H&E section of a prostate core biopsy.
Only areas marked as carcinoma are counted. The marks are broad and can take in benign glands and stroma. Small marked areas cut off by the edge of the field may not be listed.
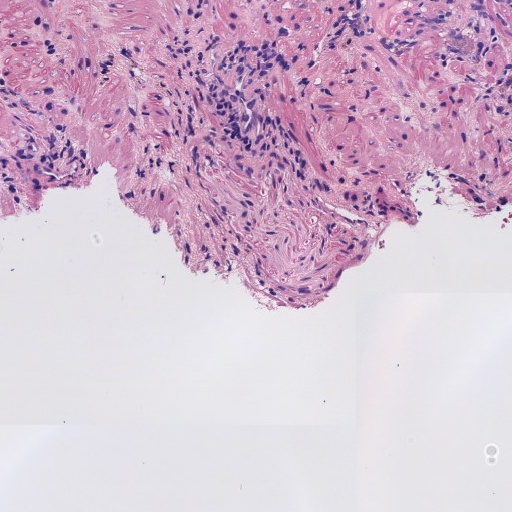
No carcinoma. Benign prostate.